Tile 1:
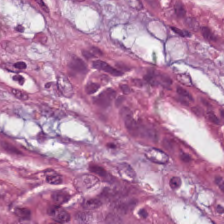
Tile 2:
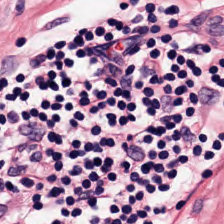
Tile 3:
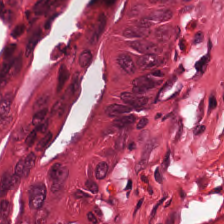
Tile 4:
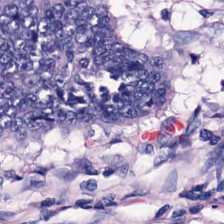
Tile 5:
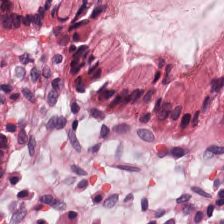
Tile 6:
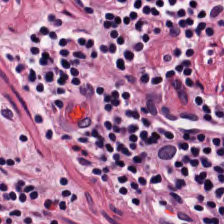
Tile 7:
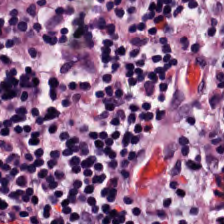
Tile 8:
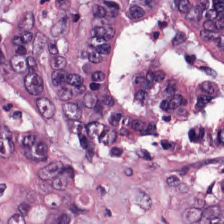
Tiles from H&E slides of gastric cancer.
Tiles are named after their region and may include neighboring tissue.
Tile 1: tumor epithelium.
Tile 2: lymphocyte aggregate.
Tile 3: tumor epithelium.
Tile 4: tumor epithelium.
Tile 5: normal gastric mucosa.
Tile 6: lymphocyte aggregate.
Tile 7: lymphocyte aggregate.
Tile 8: tumor epithelium.